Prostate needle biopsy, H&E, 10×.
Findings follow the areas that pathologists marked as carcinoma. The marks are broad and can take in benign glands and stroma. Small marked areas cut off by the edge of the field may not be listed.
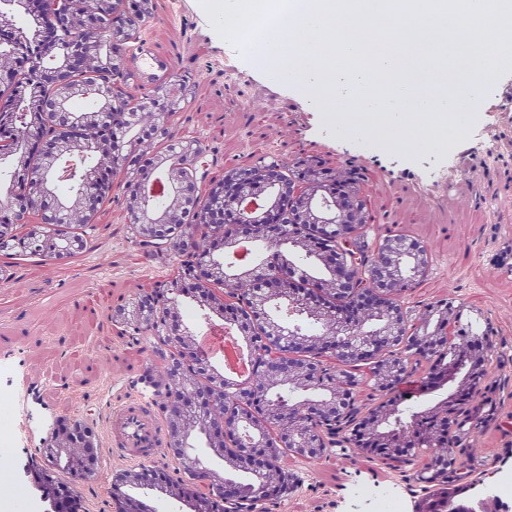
Adenocarcinoma, Gleason pattern 3 in about 70% of the tissue.